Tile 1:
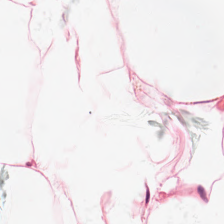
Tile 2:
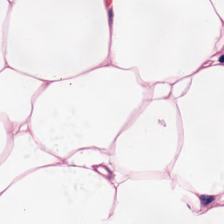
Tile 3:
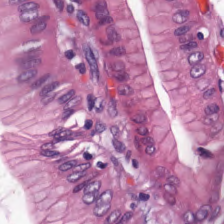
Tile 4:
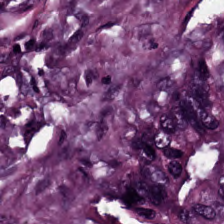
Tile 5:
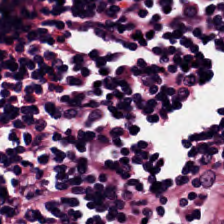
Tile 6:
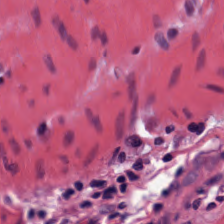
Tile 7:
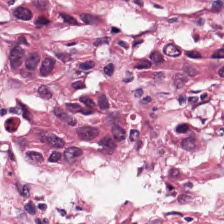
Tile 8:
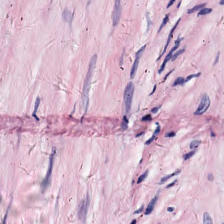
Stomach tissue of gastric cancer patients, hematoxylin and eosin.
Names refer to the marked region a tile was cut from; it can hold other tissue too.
Tile 1: adipose tissue.
Tile 2: adipose tissue.
Tile 3: normal mucosa.
Tile 4: tumor epithelium.
Tile 5: lymphocyte aggregate.
Tile 6: muscle.
Tile 7: tumor epithelium.
Tile 8: muscle.